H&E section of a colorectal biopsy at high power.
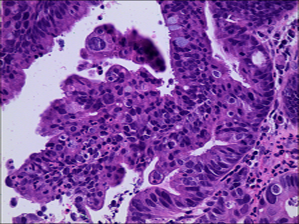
Diagnosis: high-grade intraepithelial neoplasia.